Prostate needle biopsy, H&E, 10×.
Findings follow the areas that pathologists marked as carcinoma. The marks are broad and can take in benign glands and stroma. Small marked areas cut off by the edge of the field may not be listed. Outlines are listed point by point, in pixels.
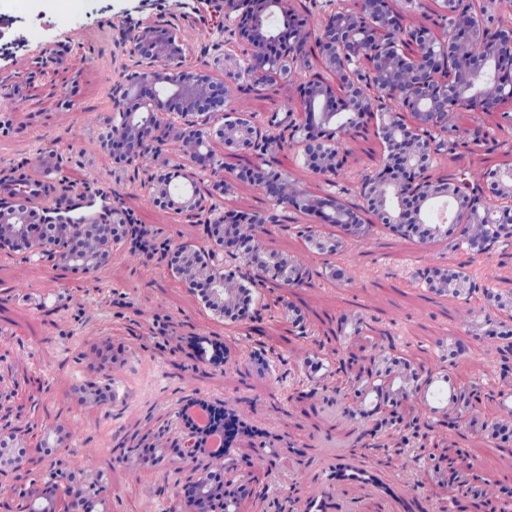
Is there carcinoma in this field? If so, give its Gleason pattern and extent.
Yes: adenocarcinoma of the prostate, Gleason pattern 4.
Pattern 4 in nearly all of the tissue.
Pattern 4:
(511, 0) (187, 12) (0, 67) (0, 511) (511, 496)